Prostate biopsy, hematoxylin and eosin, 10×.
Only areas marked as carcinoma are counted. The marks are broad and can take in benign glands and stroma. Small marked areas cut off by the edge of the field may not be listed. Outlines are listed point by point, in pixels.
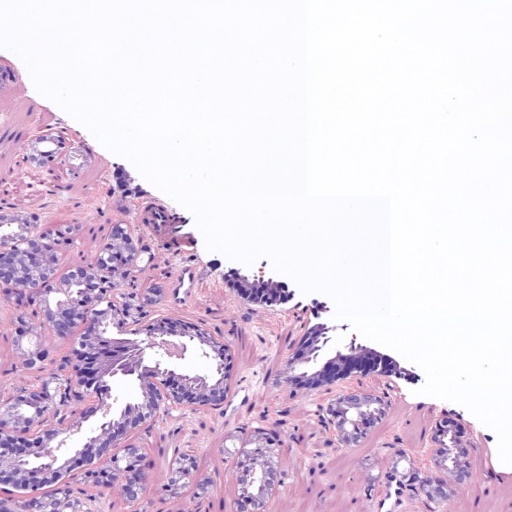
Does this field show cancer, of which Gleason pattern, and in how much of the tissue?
Yes: adenocarcinoma of the prostate, Gleason pattern 4.
Pattern 4 in about 10% of the tissue.
No cribriform glands.
Pattern 4:
(240, 511) (230, 503) (227, 474) (197, 455) (161, 453) (145, 440) (125, 442) (100, 474) (43, 495) (0, 492) (0, 511)